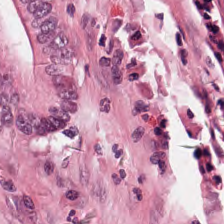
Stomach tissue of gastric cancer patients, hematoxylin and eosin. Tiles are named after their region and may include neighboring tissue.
Tissue class: tumor epithelium.
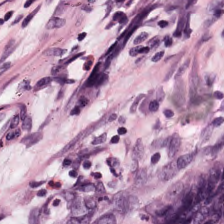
Tissue class: stroma.
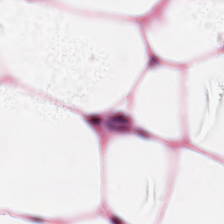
Tissue class: adipose tissue.
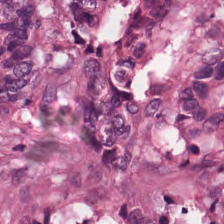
Tissue class: tumor epithelium.